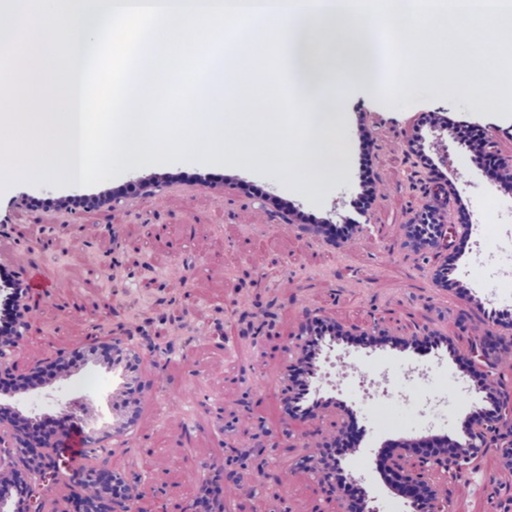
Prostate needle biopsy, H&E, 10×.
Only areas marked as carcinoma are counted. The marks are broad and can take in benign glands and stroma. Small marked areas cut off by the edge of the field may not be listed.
Benign prostatic tissue; no carcinoma.